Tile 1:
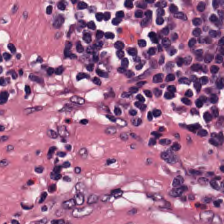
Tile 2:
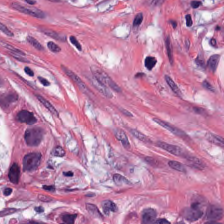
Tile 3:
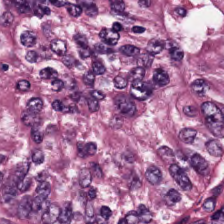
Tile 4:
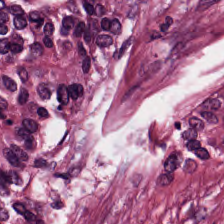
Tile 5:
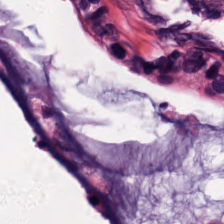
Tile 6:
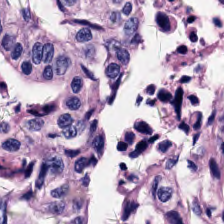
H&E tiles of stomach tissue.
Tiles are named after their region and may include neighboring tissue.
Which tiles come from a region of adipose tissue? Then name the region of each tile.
None of them.
Tile 1: lymphocyte aggregate.
Tile 2: stroma.
Tile 3: tumor epithelium.
Tile 4: tumor epithelium.
Tile 5: mucin.
Tile 6: tumor epithelium.